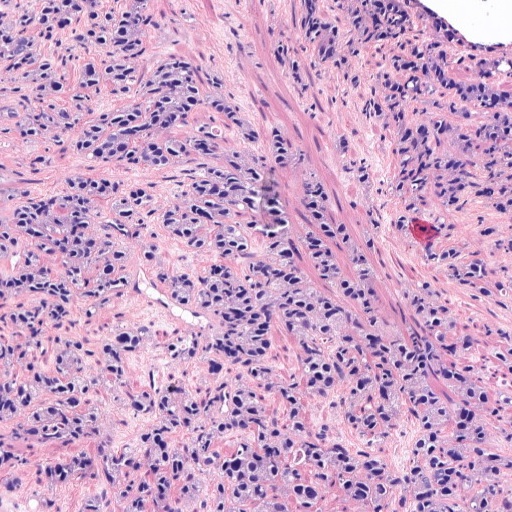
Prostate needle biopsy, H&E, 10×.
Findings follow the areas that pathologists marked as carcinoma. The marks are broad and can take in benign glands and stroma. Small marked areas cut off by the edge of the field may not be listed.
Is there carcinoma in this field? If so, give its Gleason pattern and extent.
Yes: adenocarcinoma of the prostate, Gleason pattern 5.
Pattern 5 in about 85% of the tissue.